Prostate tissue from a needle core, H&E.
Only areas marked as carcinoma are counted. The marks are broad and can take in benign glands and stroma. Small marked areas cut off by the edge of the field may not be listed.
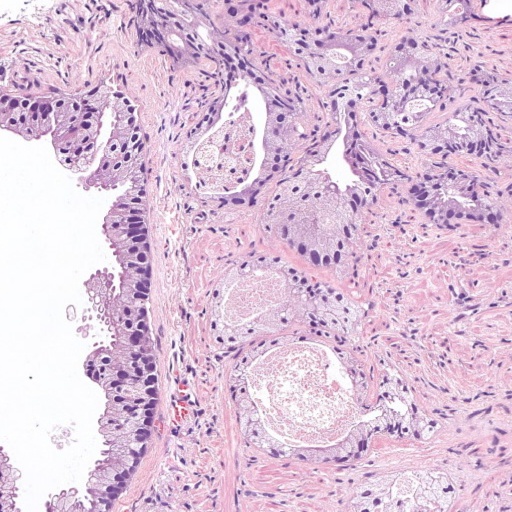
Adenocarcinoma of the prostate, Gleason pattern 3 in about 20% and pattern 4 in about 15% of the tissue.